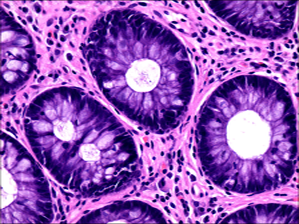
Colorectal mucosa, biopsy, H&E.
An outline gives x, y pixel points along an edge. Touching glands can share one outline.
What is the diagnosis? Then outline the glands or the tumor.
Low-grade dysplasia (intraepithelial neoplasia).
Glands:
0,7 0,95 7,92 14,93 28,79 35,69 36,57 31,36
0,131 0,223 50,223 47,179 27,150
31,101 24,115 25,134 39,161 59,182 70,178 70,187 86,197 112,192 139,178 141,159 131,133 81,88 48,89
166,222 160,211 141,201 132,200 115,201 104,207 92,210 82,216 76,223
112,11 96,21 82,54 110,102 157,133 178,125 192,93 184,46 145,14
240,75 213,91 195,136 209,181 225,190 259,193 287,182 298,168 298,121 279,84
209,2 212,10 237,31 270,38 287,35 292,26 296,0 210,0
220,223 298,223 298,207 251,204 232,213